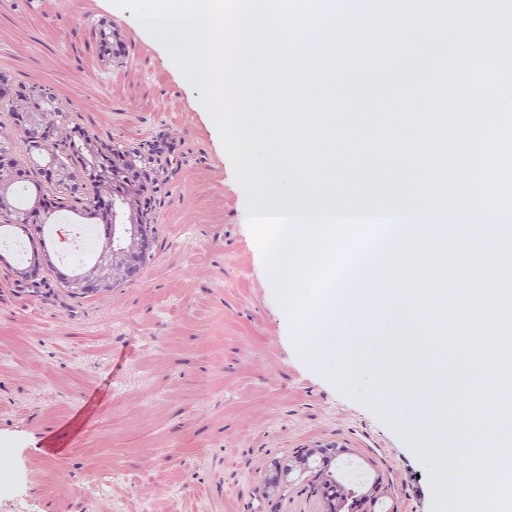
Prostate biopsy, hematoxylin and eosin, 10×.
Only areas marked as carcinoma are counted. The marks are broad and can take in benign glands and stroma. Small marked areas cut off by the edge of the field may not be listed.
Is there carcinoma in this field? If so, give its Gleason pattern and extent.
Yes: adenocarcinoma of the prostate, Gleason patterns 4 and 3.
Pattern 4 in about 25% and pattern 3 in about 5% of the tissue.